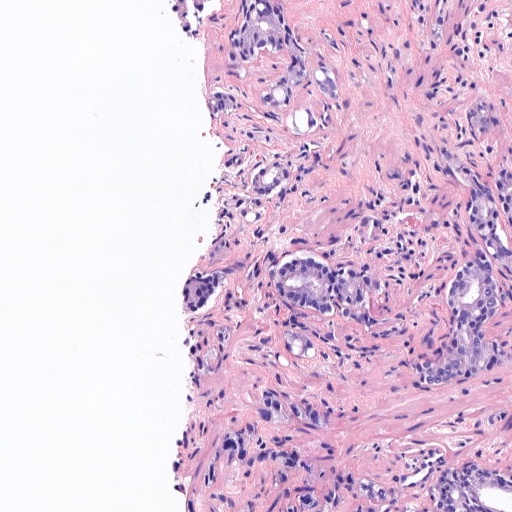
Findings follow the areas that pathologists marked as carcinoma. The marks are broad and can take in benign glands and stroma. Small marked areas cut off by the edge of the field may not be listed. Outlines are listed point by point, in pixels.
Prostate needle biopsy, H&E, 10×.
Prostatic adenocarcinoma, Gleason pattern 4 in about 10% and pattern 5 in under 5% of the tissue.
Cribriform pattern: absent.
Pattern 4:
511,471 462,459 433,473 420,501 393,511 507,511 488,503 486,492 511,496
506,158 501,158 503,166 488,192 461,154 438,148 444,172 470,196 464,213 479,253 463,260 443,285 442,302 452,315 448,335 431,360 417,358 411,364 411,378 425,393 484,383 503,366 503,351 493,340 492,327 511,318 511,169
480,94 469,103 465,121 471,134 478,142 494,145 499,149 500,154 505,154 504,139 498,123 497,108 489,96
Pattern 5:
323,420 303,398 297,395 284,394 276,388 265,389 262,395 262,405 255,411 254,418 250,422 242,424 235,430 227,431 224,436 215,442 202,469 202,480 204,486 215,488 211,486 219,480 219,477 223,472 223,465 232,457 237,457 240,460 244,468 245,478 248,480 256,478 258,467 262,463 271,459 286,459 286,462 279,469 282,466 290,466 296,469 299,467 302,459 301,453 298,449 289,448 281,450 275,447 267,447 252,453 245,442 255,434 263,424 276,423 286,425 295,420 297,422 322,428